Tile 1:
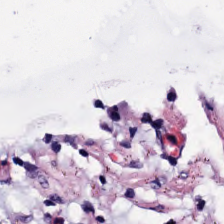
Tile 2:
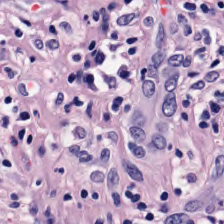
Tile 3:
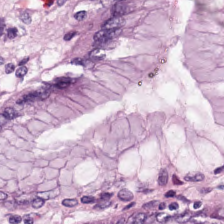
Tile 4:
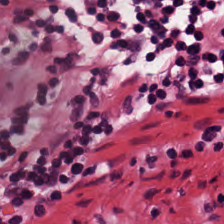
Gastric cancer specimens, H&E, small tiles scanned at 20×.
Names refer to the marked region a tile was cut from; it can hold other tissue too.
Tile 1: mucin.
Tile 2: stroma.
Tile 3: normal gastric mucosa.
Tile 4: lymphocyte aggregate.